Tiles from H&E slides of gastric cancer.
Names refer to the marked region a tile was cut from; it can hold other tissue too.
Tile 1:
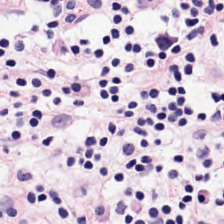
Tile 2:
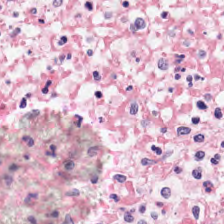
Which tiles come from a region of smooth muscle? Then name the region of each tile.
None of them.
Tile 1: lymphocyte aggregate.
Tile 2: debris.